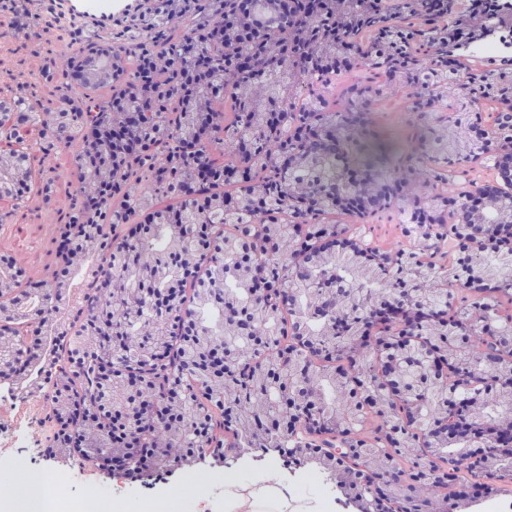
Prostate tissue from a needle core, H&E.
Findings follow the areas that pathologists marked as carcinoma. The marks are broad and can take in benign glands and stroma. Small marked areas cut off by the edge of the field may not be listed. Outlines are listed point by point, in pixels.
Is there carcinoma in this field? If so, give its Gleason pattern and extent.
Yes: adenocarcinoma, Gleason pattern 4.
Pattern 4 in nearly all of the tissue.
Pattern 4:
3,126 0,126 0,232 5,230 9,224 16,222 26,206 30,192 25,204 23,201 19,165 20,164 23,168 28,181 27,172 20,163 16,141 16,147 14,148
0,0 0,58 74,136 66,211 0,281 8,427 511,505 511,0